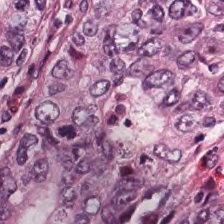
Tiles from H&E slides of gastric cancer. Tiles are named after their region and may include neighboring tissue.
Tissue type: tumor epithelium.
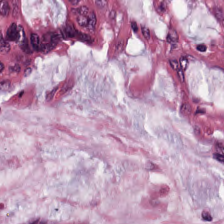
Tissue type: mucin.
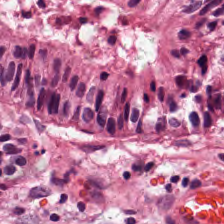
Tissue type: tumor epithelium.
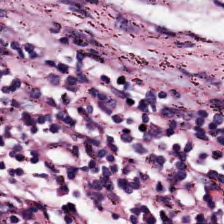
Tissue type: lymphocyte aggregate.